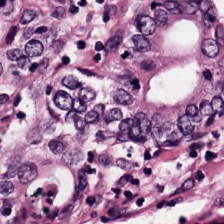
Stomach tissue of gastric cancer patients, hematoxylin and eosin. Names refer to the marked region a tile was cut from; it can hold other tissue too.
Tissue class: tumor epithelium.